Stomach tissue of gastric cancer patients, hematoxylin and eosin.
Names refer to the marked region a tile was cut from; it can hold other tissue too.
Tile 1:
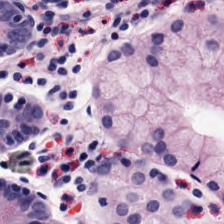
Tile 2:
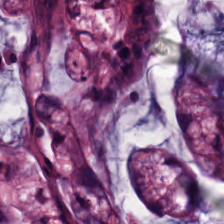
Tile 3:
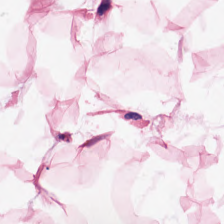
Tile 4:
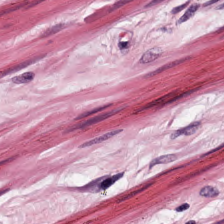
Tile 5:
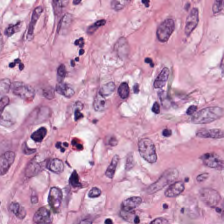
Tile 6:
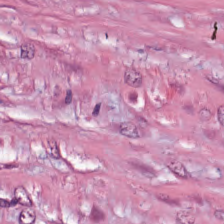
Tile 1: normal gastric mucosa.
Tile 2: tumor epithelium.
Tile 3: adipose tissue.
Tile 4: smooth muscle.
Tile 5: stroma.
Tile 6: stroma.